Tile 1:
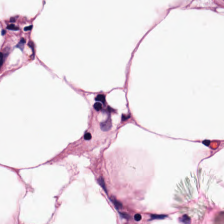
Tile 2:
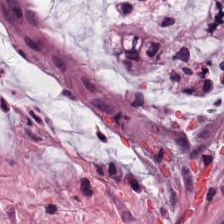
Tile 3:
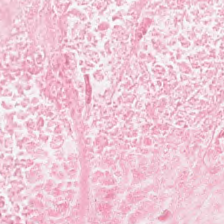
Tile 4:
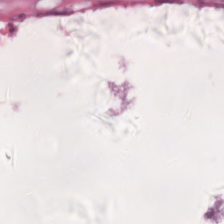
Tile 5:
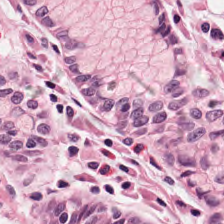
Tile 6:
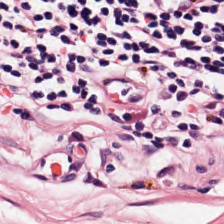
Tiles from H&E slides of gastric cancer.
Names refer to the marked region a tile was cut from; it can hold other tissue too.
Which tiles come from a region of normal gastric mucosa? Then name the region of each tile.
Tile 5.
Tile 1: adipose tissue.
Tile 2: mucin.
Tile 3: debris.
Tile 4: mucin.
Tile 5: normal gastric mucosa.
Tile 6: lymphocyte aggregate.